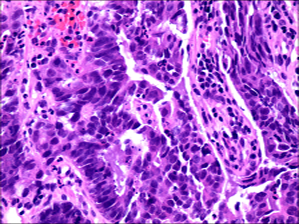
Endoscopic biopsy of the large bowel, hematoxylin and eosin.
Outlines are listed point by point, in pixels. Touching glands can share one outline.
The findings are those of adenocarcinoma.
Tumor:
22,10 17,10 9,20 7,20 4,15 0,14 0,35 5,30 10,32 7,35 7,44 4,53 14,58 20,54 23,45 21,43 23,30 20,27 20,16 23,13
14,89 6,92 9,100 0,108 0,188 11,194 15,191 17,171 34,166 33,161 23,154 21,143 17,139 18,114
223,186 223,172 211,145 204,143 196,130 196,118 192,115 188,97 176,91 159,109 164,133 147,125 137,132 149,140 149,151 142,161 137,159 133,163 133,169 140,177 131,180 121,195 115,192 113,174 104,159 103,150 110,142 119,142 115,133 139,125 134,114 122,109 122,97 116,96 109,106 91,117 86,129 78,133 60,122 38,122 35,125 32,139 36,151 48,163 60,154 68,156 76,167 82,167 87,179 94,184 90,191 94,194 97,209 112,223 119,222 135,193 139,195 131,205 126,223 159,223 166,213 171,213 176,221 184,220 185,215 172,208 175,204 191,206 195,215 202,219 211,211
90,221 79,210 73,208 70,202 55,203 51,208 41,212 38,223 90,223
182,0 143,0 144,11 140,21 135,19 136,0 109,0 107,7 115,11 112,20 89,11 87,13 88,26 97,37 91,50 108,67 101,75 96,71 82,76 84,86 72,94 67,94 60,89 70,77 72,68 59,58 51,60 45,85 52,90 55,100 62,101 57,114 64,115 70,112 71,120 75,121 84,104 91,102 102,105 113,97 120,87 126,70 116,43 120,34 124,34 131,41 130,49 135,61 134,70 149,74 162,82 166,89 170,89 180,77 183,49 180,47 180,41 171,31 160,28 158,25 168,20 182,33 187,30
129,89 130,94 136,95 143,100 149,100 153,103 157,102 163,96 159,88 151,85 146,81 135,81
220,203 219,216 215,223 243,223 242,213 239,208 239,203 235,204 235,210 233,212 231,212 228,209 227,205 224,202
225,0 226,38 221,42 222,62 262,132 266,155 273,161 297,167 298,116 269,73 265,75 260,71 271,60 262,37 261,18 253,2 254,11 247,24 245,16 250,0 238,0 237,21 233,0
241,181 242,188 270,182 261,192 248,194 252,206 246,214 248,223 298,223 298,171 260,167